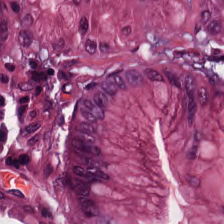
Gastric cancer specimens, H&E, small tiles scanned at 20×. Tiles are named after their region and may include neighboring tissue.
Tumor epithelium.